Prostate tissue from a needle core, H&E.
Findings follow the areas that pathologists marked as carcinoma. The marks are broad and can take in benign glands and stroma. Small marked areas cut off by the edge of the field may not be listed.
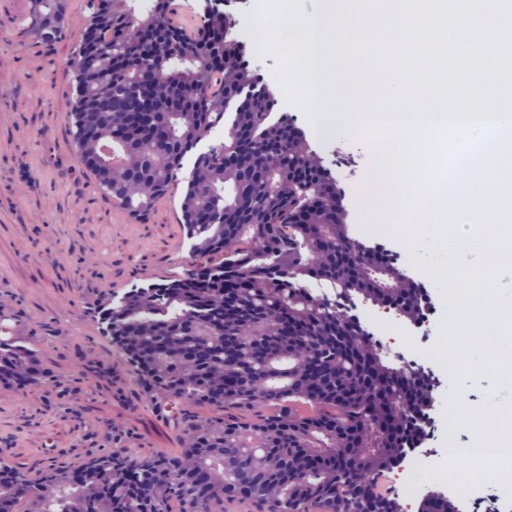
Adenocarcinoma of the prostate, Gleason pattern 4 in about 70% of the tissue.
Cribriform glands are present.